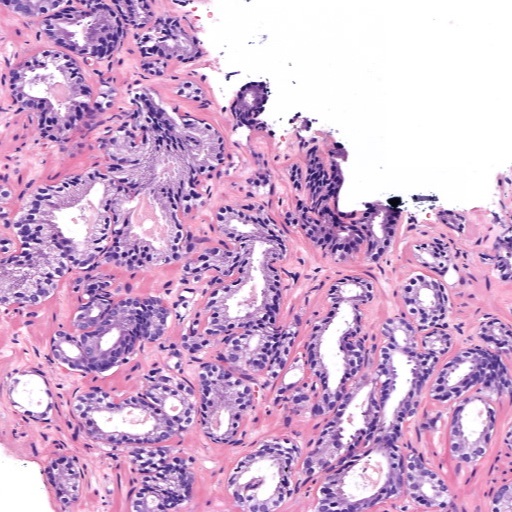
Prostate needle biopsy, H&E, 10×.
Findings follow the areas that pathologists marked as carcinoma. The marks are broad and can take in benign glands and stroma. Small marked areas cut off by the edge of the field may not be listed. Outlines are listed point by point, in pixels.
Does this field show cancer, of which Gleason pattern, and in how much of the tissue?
Yes: adenocarcinoma of the prostate, Gleason pattern 3.
Pattern 3 in about 35% of the tissue.
Pattern 3:
377,286 365,276 348,273 326,288 328,306 312,322 304,344 306,367 322,389 309,414 294,421 265,416 258,387 217,361 203,360 196,369 199,403 178,387 146,380 130,363 129,354 136,340 160,340 167,333 169,302 164,295 149,292 124,295 115,302 106,290 114,285 104,276 86,283 73,327 56,331 36,366 25,365 0,342 0,406 5,402 34,421 72,425 88,441 103,445 164,444 197,420 208,441 220,447 236,445 237,455 224,475 236,509 280,511 305,484 359,452 381,422 381,403 365,368 368,360 359,337 364,317 359,305 375,297
149,0 0,0 43,34 40,51 12,62 8,85 12,100 37,119 40,141 63,145 75,138 94,96 82,62 113,53 126,32 146,27 155,17
408,273 398,288 403,311 420,327 436,324 453,335 450,353 428,384 431,399 452,415 451,464 440,473 423,452 409,448 408,499 418,511 511,511 511,418 498,412 499,406 511,408 511,373 503,359 511,354 511,322 495,312 477,320 448,296 434,273